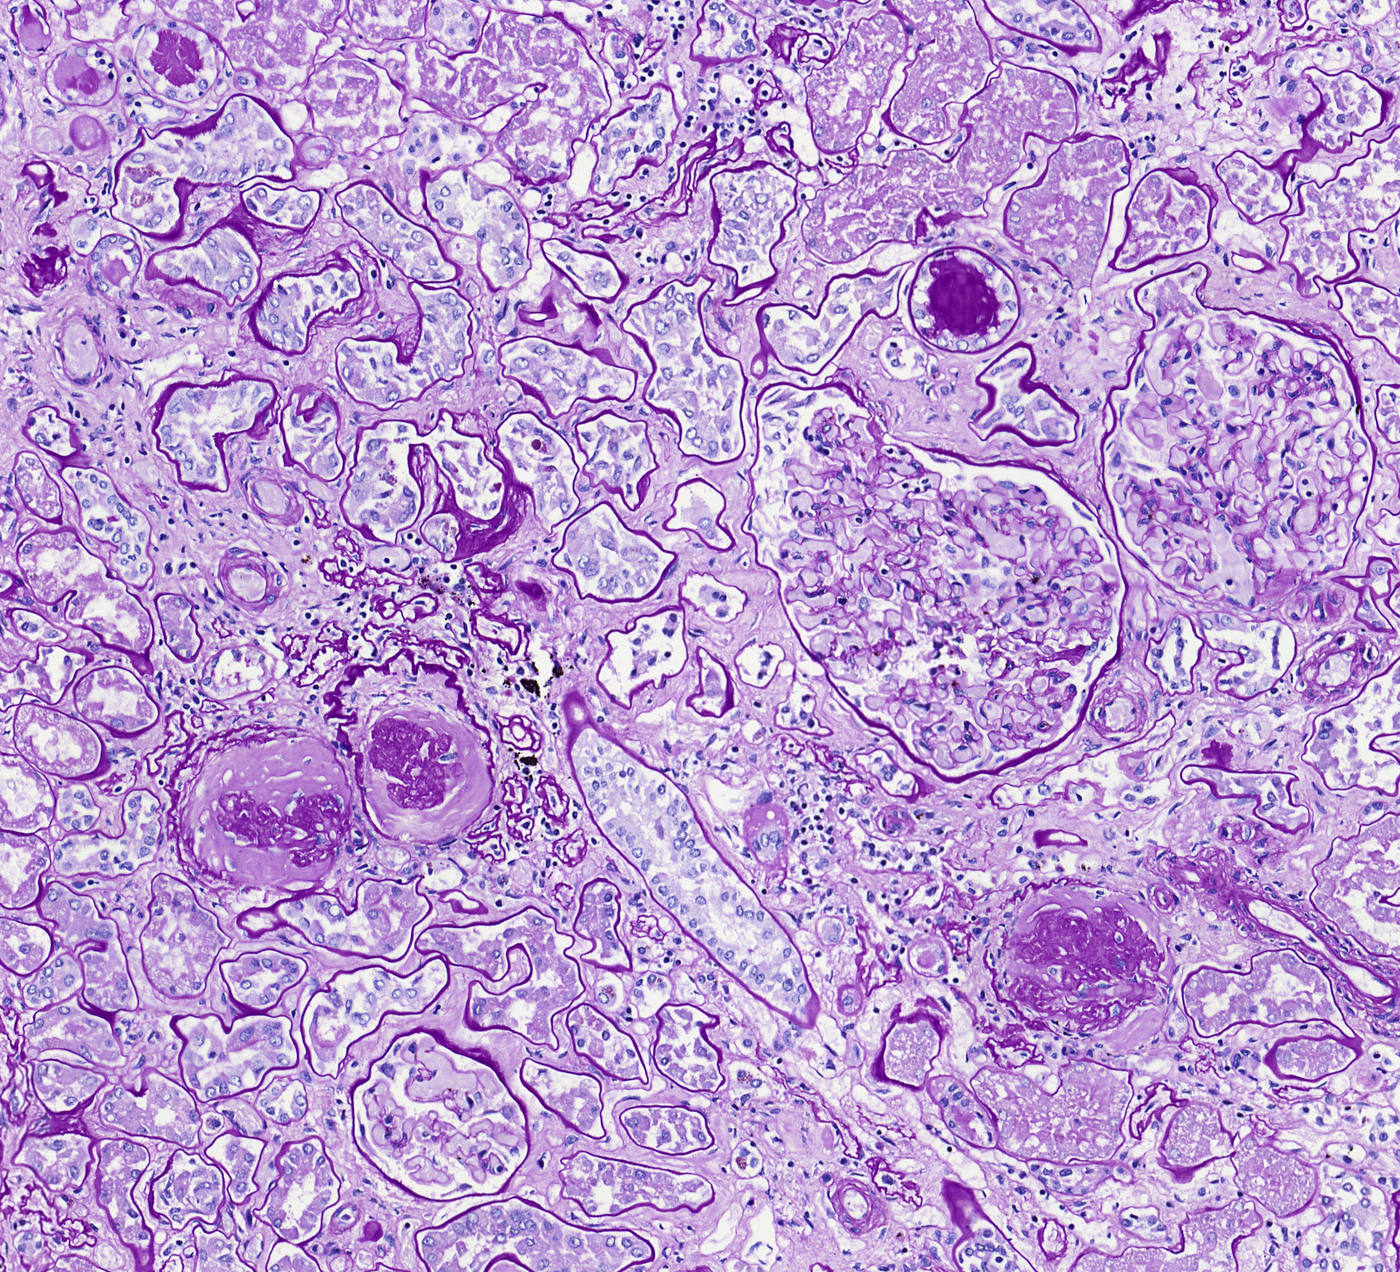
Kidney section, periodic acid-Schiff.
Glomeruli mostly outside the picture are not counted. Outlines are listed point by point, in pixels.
6 glomeruli: 3 normal and 3 sclerosed.
Sclerosed:
- 237,737 184,772 179,837 219,888 285,895 337,856 346,792 308,738
- 364,715 358,782 393,834 459,828 483,767 457,706 393,698
- 1032,888 1002,928 997,972 1026,1019 1075,1034 1117,1032 1163,1004 1178,956 1170,904 1133,873 1081,871
Normal:
- 369,1062 358,1127 387,1185 449,1196 516,1190 533,1129 501,1073 439,1052
- 765,385 754,555 840,706 905,761 990,785 1066,747 1130,589 1084,515 923,447 859,389
- 1139,280 1101,448 1127,531 1191,585 1271,598 1353,561 1384,478 1355,393 1307,325